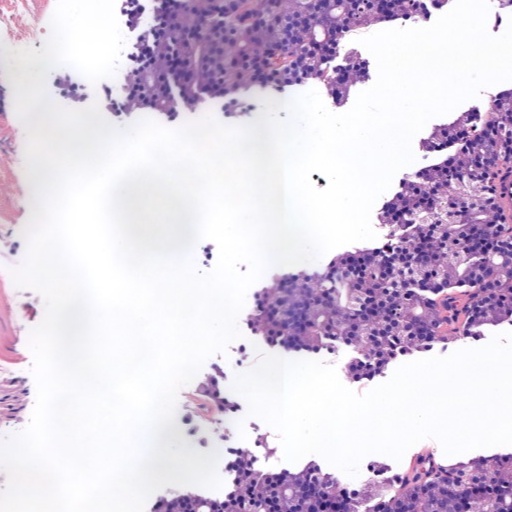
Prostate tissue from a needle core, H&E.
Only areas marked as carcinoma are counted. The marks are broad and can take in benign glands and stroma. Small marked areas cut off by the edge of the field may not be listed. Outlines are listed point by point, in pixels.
Adenocarcinoma, Gleason pattern 4 in about 10% of the tissue.
Cribriform pattern: absent.
Pattern 4:
(356, 510) (350, 509) (343, 504) (340, 498) (333, 494) (323, 483) (319, 473) (313, 473) (308, 470) (306, 473) (299, 476) (258, 478) (253, 481) (244, 481) (227, 497) (205, 498) (194, 496) (193, 494) (178, 494) (166, 500) (154, 511)
(511, 456) (424, 473) (371, 511) (511, 511)